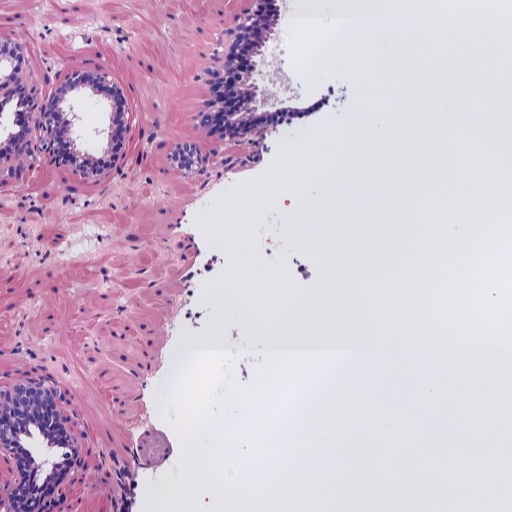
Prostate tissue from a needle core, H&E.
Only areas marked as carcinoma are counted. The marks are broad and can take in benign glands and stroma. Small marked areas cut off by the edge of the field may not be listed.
Benign prostatic tissue; no carcinoma.